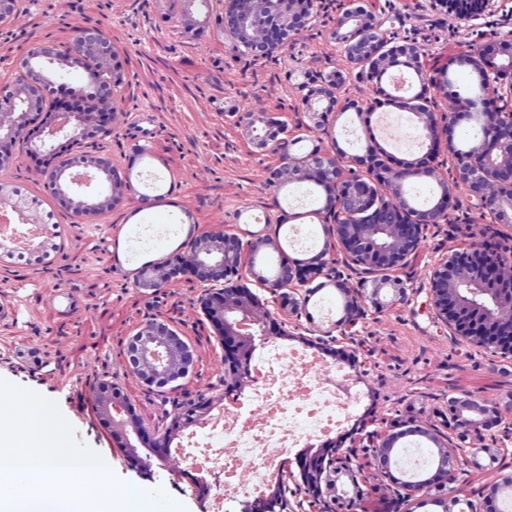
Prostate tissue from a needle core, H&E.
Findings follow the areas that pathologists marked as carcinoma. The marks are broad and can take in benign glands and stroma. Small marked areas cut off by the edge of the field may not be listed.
Prostatic adenocarcinoma, Gleason pattern 3 in about 20% of the tissue.